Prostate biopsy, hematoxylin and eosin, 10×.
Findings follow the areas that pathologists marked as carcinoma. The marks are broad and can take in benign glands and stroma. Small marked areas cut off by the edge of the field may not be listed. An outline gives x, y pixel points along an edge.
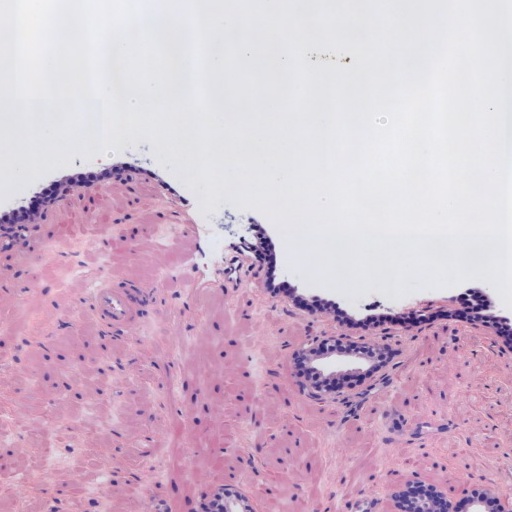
Benign prostatic tissue; no carcinoma.